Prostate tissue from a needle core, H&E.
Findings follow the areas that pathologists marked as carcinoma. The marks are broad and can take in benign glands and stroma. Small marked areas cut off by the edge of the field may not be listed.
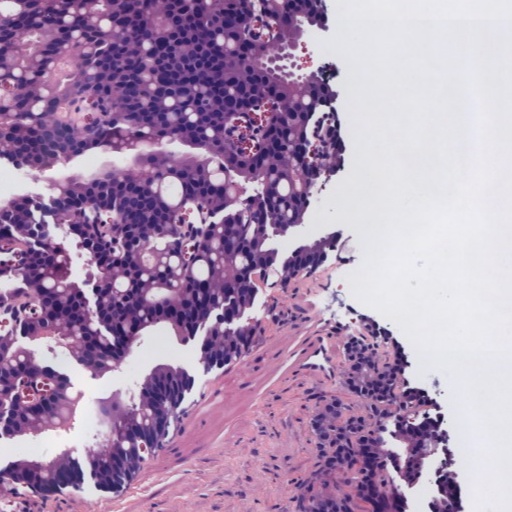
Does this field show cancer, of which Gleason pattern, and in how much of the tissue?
Yes: adenocarcinoma, Gleason pattern 4.
Pattern 4 in about 80% of the tissue.
Cribriform glands are present.